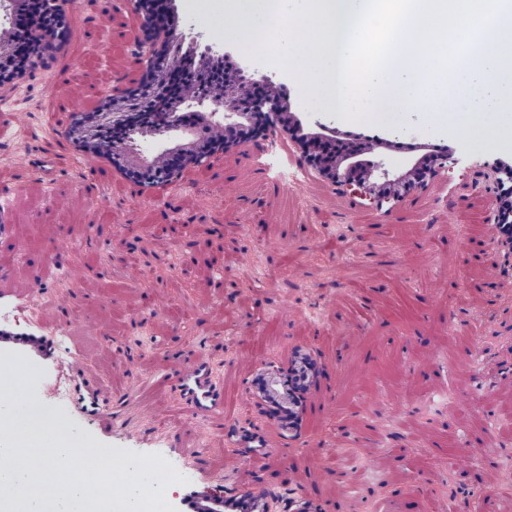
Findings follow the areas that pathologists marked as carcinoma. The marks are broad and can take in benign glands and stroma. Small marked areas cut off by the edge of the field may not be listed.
Prostate tissue from a needle core, H&E.
Benign prostatic tissue; no carcinoma.